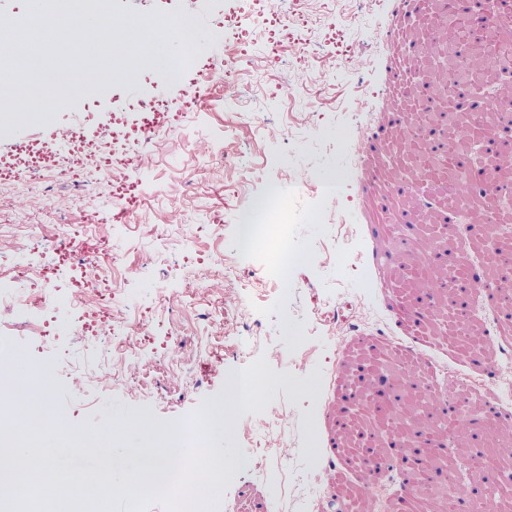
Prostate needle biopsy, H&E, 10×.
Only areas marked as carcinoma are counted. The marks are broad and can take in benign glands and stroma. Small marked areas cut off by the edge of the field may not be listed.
No carcinoma. Benign prostate.